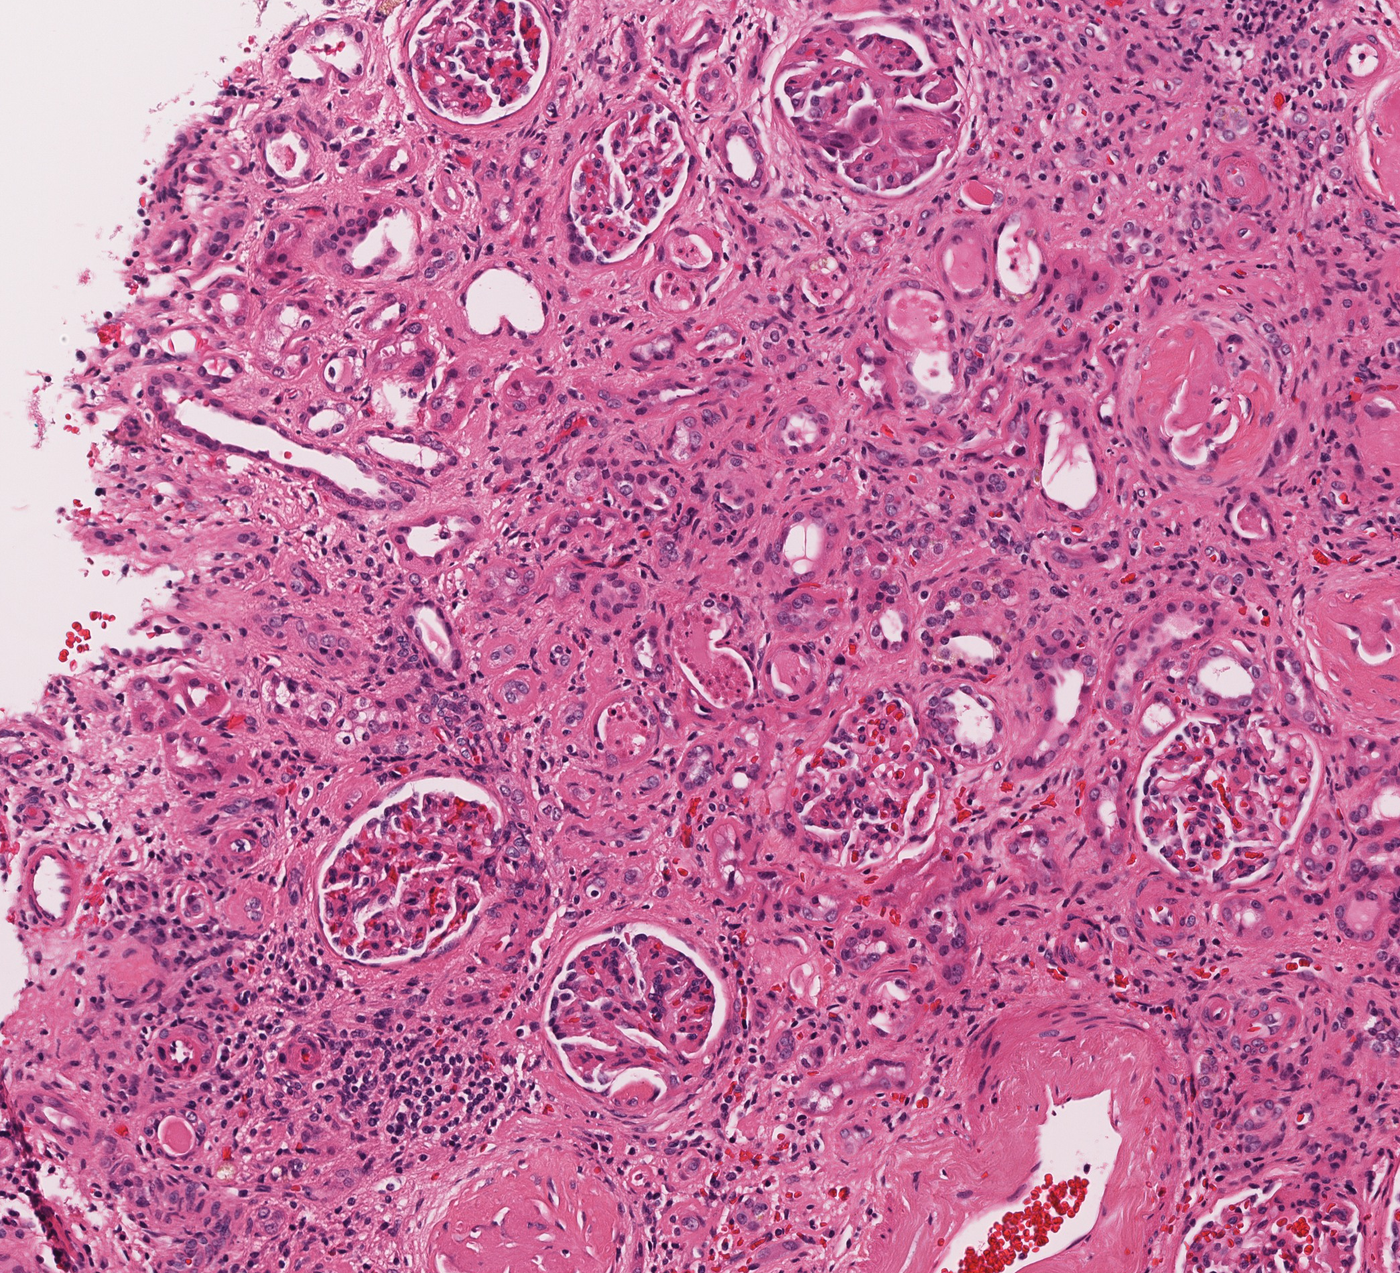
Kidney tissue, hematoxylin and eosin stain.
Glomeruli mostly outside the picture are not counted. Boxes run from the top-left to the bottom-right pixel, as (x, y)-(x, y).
Non-sclerosed glomerulus: (295, 767)-(522, 978)
Non-sclerosed glomerulus: (399, 0)-(574, 138) (cut by the edge)
Sclerotic glomerulus: (424, 1155)-(626, 1272) (cut by the edge)
Non-sclerosed glomerulus: (534, 918)-(746, 1132)
Non-sclerosed glomerulus: (561, 98)-(702, 270)
Non-sclerosed glomerulus: (760, 10)-(979, 205)
Non-sclerosed glomerulus: (787, 691)-(955, 881)
Sclerotic glomerulus: (1120, 298)-(1295, 493)
Non-sclerosed glomerulus: (1131, 707)-(1326, 895)
Non-sclerosed glomerulus: (1174, 1172)-(1370, 1272) (cut by the edge)
Sclerotic glomerulus: (1307, 562)-(1399, 726) (cut by the edge)
Sclerotic glomerulus: (1348, 60)-(1399, 231) (cut by the edge)
12 glomeruli: 8 non-sclerosed and 4 sclerotic, so 33% are sclerotic.